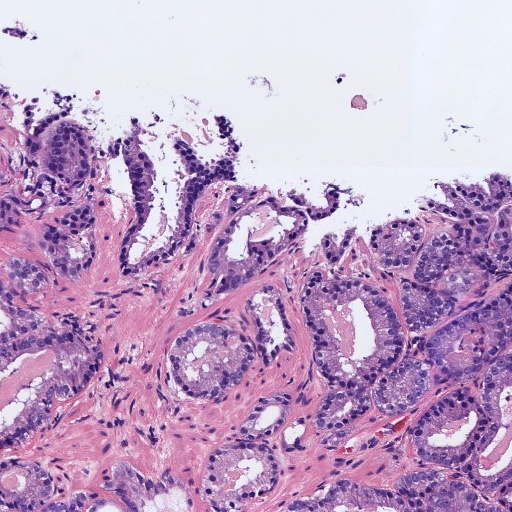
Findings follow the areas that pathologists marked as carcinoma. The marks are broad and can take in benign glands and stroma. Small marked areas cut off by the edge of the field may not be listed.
Prostate needle biopsy, H&E, 10×.
Prostatic adenocarcinoma, Gleason pattern 3 in nearly all of the tissue.